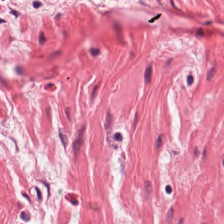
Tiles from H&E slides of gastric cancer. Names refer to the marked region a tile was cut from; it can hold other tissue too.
Tissue type: muscle.
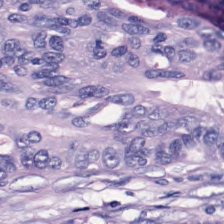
Tissue type: tumor epithelium.